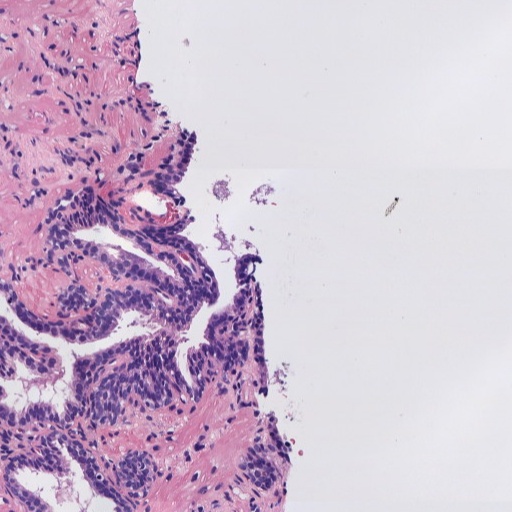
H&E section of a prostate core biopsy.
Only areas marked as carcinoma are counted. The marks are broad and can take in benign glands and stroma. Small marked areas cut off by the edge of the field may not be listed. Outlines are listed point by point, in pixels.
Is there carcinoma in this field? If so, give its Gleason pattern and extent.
Benign prostatic tissue; no carcinoma.